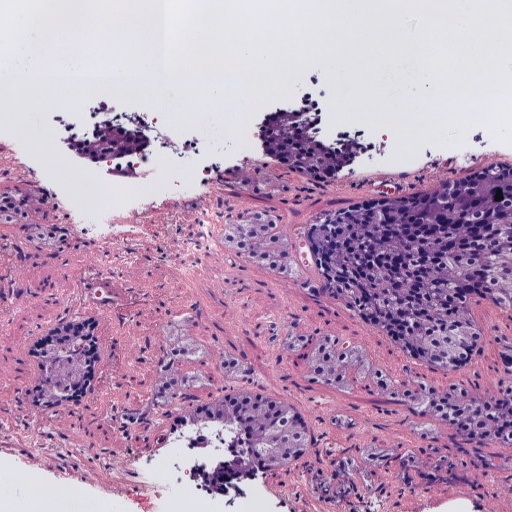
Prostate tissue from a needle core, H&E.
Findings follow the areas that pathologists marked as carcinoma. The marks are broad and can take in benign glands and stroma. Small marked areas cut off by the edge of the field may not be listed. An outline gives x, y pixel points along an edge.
Adenocarcinoma of the prostate, Gleason pattern 5 in about 60% of the tissue.
Pattern 5:
106,322 105,327 104,322 66,322 42,338 36,338 27,350 0,352 0,392 17,371 33,371 31,404 48,421 71,421 90,401 90,386 101,357
71,224 61,223 59,219 36,222 29,231 20,233 19,236 1,247 0,315 10,315 15,320 20,320 22,317 27,317 36,313 37,310 41,310 45,303 45,294 20,292 9,287 3,281 3,276 42,275 64,268 66,264 66,238 71,233
511,159 358,178 288,211 246,206 222,244 255,308 157,332 134,430 243,419 260,476 297,511 391,510 507,476